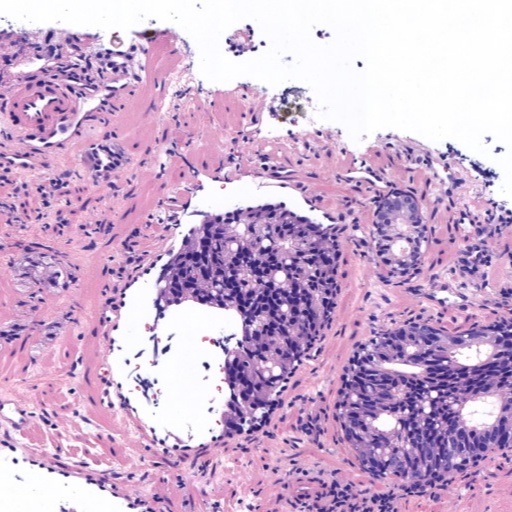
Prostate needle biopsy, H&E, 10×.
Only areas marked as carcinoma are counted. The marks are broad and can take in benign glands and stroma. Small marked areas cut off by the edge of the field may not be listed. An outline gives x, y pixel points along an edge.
Diagnosis: adenocarcinoma
Gleason pattern 5: about 10% of the tissue
Gleason pattern 4: about 10% of the tissue
Pattern 5:
511,318 467,333 409,321 363,342 338,387 335,428 367,473 437,479 511,452
Pattern 4:
277,202 201,218 161,274 171,300 217,303 241,315 244,334 229,361 227,381 232,401 254,418 272,407 322,334 338,296 344,260 340,241